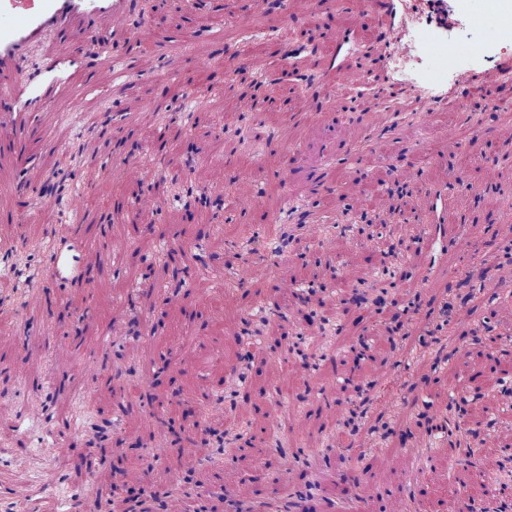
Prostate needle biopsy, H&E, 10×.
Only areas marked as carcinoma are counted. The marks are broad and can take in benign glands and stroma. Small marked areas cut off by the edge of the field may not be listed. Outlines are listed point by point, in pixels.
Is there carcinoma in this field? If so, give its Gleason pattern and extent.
No carcinoma. Benign prostate.